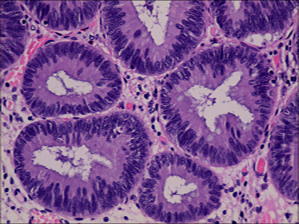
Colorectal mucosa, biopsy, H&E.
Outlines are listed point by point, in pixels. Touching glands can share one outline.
The findings are those of low-grade intraepithelial neoplasia.
Epithelium:
(15, 0) (0, 0) (0, 67) (10, 65) (13, 56) (23, 50) (24, 25)
(143, 125) (127, 114) (33, 122) (15, 141) (15, 171) (46, 204) (74, 214) (94, 211) (125, 196) (143, 166)
(28, 62) (21, 92) (31, 109) (44, 116) (106, 110) (121, 91) (120, 79) (91, 46) (59, 42)
(26, 3) (44, 23) (63, 24) (67, 28) (70, 24) (75, 26) (81, 24) (84, 18) (91, 17) (98, 0) (26, 0)
(104, 0) (111, 42) (138, 73) (156, 72) (179, 61) (203, 24) (200, 0)
(150, 163) (150, 177) (142, 184) (145, 191) (137, 203) (150, 217) (177, 223) (184, 218) (191, 219) (194, 214) (207, 214) (219, 206) (222, 187) (210, 171) (189, 159) (165, 153)
(240, 46) (192, 57) (171, 74) (161, 94) (166, 128) (179, 144) (230, 164) (256, 144) (269, 104) (270, 74) (254, 51)
(211, 9) (220, 26) (239, 37) (249, 31) (282, 29) (298, 0) (212, 0)
(298, 93) (291, 105) (284, 110) (282, 123) (275, 127) (275, 142) (269, 160) (273, 177) (278, 182) (279, 188) (298, 198)